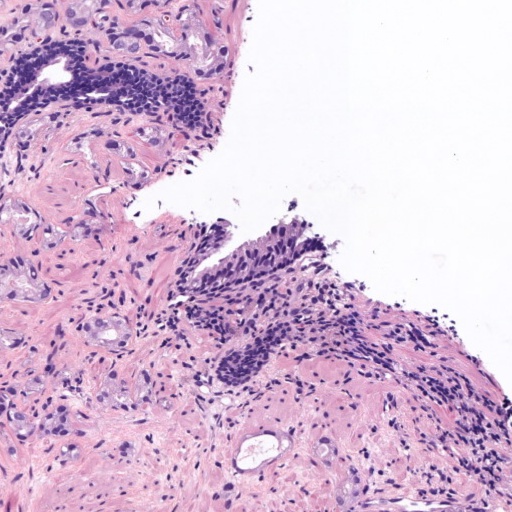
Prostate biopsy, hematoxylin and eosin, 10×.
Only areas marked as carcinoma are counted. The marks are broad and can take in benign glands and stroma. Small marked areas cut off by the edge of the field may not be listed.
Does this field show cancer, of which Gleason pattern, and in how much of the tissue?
Yes: adenocarcinoma of the prostate, Gleason pattern 4.
Pattern 4 in about 20% of the tissue.
Cribriform pattern: absent.